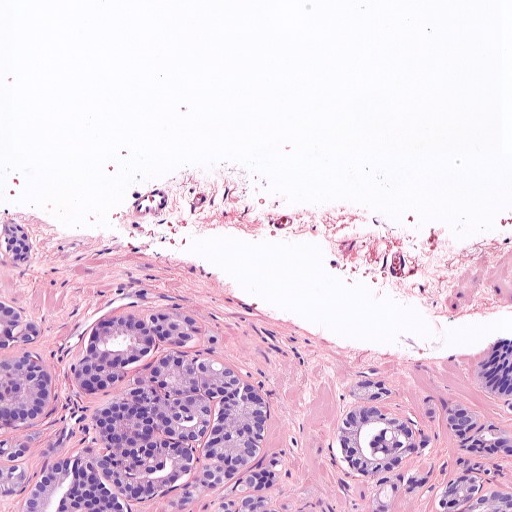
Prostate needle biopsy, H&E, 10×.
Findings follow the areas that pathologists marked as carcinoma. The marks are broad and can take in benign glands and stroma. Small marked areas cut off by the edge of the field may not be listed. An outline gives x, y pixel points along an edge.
Adenocarcinoma of the prostate, Gleason pattern 4 in about 30% of the tissue.
No cribriform glands.
Pattern 4:
289,459 260,452 268,403 219,364 209,332 176,313 120,313 82,332 85,357 65,374 89,410 91,447 39,476 19,511 284,511 262,496 282,484